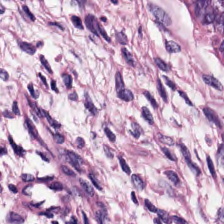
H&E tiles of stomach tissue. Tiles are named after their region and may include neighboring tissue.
Region of stroma.
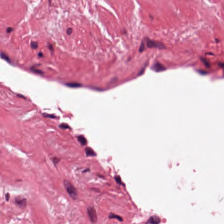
Region of muscle.